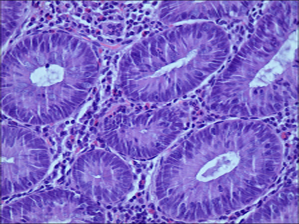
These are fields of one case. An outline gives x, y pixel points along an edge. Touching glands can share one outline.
Endoscopic biopsy of the large bowel, hematoxylin and eosin.
Epithelium in the picture above:
(25, 0) (0, 0) (0, 45) (12, 33) (15, 20) (25, 6)
(86, 43) (61, 32) (42, 33) (1, 55) (0, 108) (31, 123) (68, 115) (97, 74) (95, 55)
(11, 125) (0, 125) (0, 196) (12, 189) (27, 189) (42, 177) (49, 165) (44, 143) (30, 131)
(0, 210) (0, 223) (103, 223) (100, 208) (89, 198) (63, 189) (30, 195)
(81, 155) (77, 161) (76, 172) (79, 186) (87, 194) (94, 194) (98, 198) (111, 201) (129, 190) (131, 175) (124, 162) (116, 155) (104, 150) (94, 150)
(183, 114) (163, 108) (132, 119) (121, 114) (108, 116) (105, 119) (106, 142) (135, 159) (152, 158) (176, 137) (183, 126) (180, 120)
(223, 31) (197, 23) (136, 43) (122, 69) (125, 93) (144, 101) (184, 97) (223, 61) (228, 51)
(277, 137) (267, 126) (243, 119) (216, 122) (192, 134) (159, 171) (159, 203) (179, 218) (197, 218) (235, 209) (257, 197) (274, 177)
(161, 17) (174, 22) (190, 18) (226, 16) (232, 10) (244, 15) (257, 0) (162, 0)
(298, 0) (273, 3) (215, 81) (211, 108) (272, 114) (298, 96)
(298, 187) (276, 192) (242, 223) (298, 223)
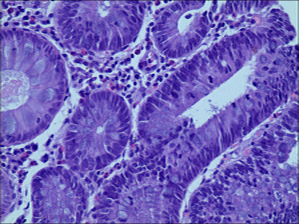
Epithelium in the picture above:
(14, 29) (0, 32) (0, 141) (23, 140) (44, 127) (65, 90) (58, 55) (35, 35)
(0, 173) (0, 213) (2, 213) (15, 195) (9, 179) (3, 173)
(69, 170) (61, 166) (46, 167) (34, 175) (31, 182) (33, 223) (79, 222) (84, 203) (83, 190)
(58, 23) (66, 38) (71, 38) (75, 47) (95, 52) (132, 42) (143, 18) (137, 0) (62, 0)
(109, 91) (82, 98) (67, 131) (66, 158) (83, 170) (101, 168) (117, 158) (127, 140) (127, 107)
(277, 0) (227, 0) (222, 12) (253, 7) (265, 24) (195, 55) (148, 97) (139, 117) (139, 162) (104, 187) (93, 208) (98, 223) (178, 223) (197, 174) (295, 87) (298, 45) (288, 44) (295, 32)
(215, 0) (174, 0) (156, 10) (152, 31) (158, 46) (168, 57) (178, 57) (189, 51) (213, 26) (211, 15)
(298, 101) (245, 161) (193, 198) (191, 223) (298, 223)
Diagnosis: low-grade dysplasia (intraepithelial neoplasia).